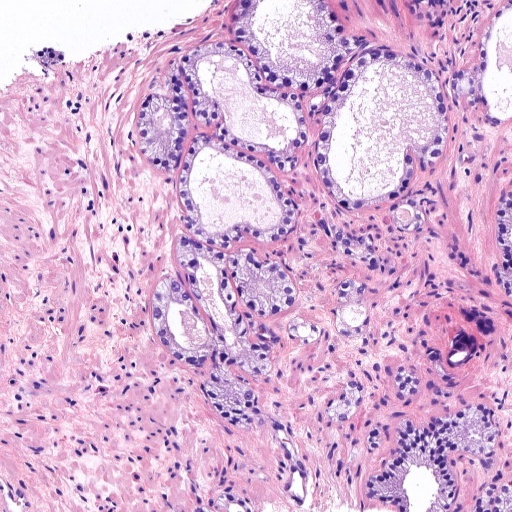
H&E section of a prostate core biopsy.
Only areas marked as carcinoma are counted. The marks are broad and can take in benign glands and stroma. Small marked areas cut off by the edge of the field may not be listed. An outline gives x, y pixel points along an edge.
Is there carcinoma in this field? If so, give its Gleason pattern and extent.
Yes: adenocarcinoma, Gleason pattern 3.
Pattern 3 in about 30% of the tissue.
Pattern 3:
(328, 0) (297, 0) (303, 18) (258, 23) (265, 0) (227, 0) (222, 41) (189, 48) (162, 92) (144, 93) (128, 116) (136, 159) (149, 180) (168, 179) (184, 228) (168, 247) (171, 274) (148, 281) (139, 309) (147, 335) (180, 369) (230, 360) (250, 379) (274, 371) (276, 352) (237, 297) (227, 262) (240, 242) (267, 246) (292, 234) (300, 218) (286, 177) (308, 146) (322, 193) (349, 214) (402, 199) (450, 151) (450, 111) (431, 64) (348, 35)
(511, 0) (503, 0) (489, 14) (476, 48) (475, 89) (477, 103) (488, 124) (493, 128) (503, 128) (511, 123) (511, 113) (493, 112) (493, 106) (486, 91) (486, 77) (489, 72) (508, 72) (511, 75) (511, 40) (496, 37) (498, 21) (504, 15) (511, 15)
(509, 185) (500, 195) (490, 219) (490, 227) (495, 244) (498, 247) (498, 257) (491, 263) (490, 276) (503, 301) (509, 304) (511, 308) (511, 185)